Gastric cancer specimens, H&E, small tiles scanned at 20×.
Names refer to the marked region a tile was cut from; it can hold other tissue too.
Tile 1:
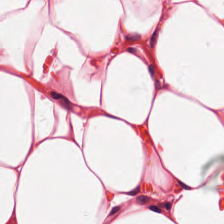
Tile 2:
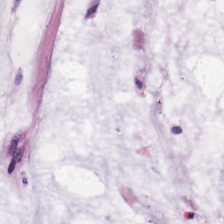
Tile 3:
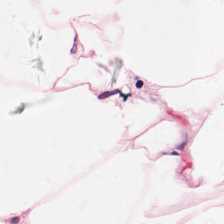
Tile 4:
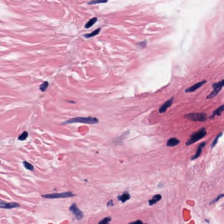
Tile 1: adipose tissue.
Tile 2: mucus.
Tile 3: adipose tissue.
Tile 4: muscle.